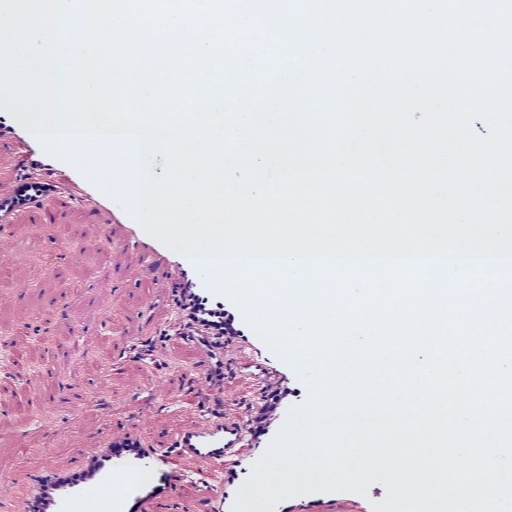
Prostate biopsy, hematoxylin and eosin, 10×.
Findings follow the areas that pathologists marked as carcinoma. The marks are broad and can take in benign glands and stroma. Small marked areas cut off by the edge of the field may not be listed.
No carcinoma. Benign prostate.